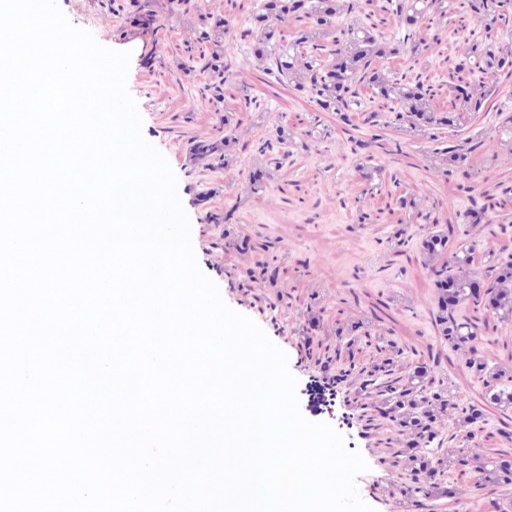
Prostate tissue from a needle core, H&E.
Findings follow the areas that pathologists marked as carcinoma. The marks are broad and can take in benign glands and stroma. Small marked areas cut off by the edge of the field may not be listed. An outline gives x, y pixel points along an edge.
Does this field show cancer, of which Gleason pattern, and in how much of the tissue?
Yes: prostatic adenocarcinoma, Gleason pattern 5.
Pattern 5 in nearly all of the tissue.
Pattern 5:
231,1 173,142 201,263 355,432 381,511 511,511 511,0